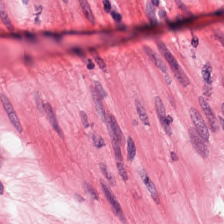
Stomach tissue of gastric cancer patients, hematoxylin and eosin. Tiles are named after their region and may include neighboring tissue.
Tissue class: smooth muscle.
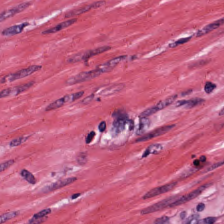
Tissue class: smooth muscle.
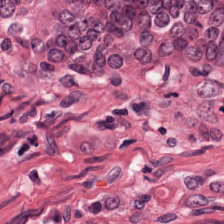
Tissue class: tumor epithelium.
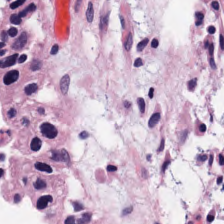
Tissue class: stroma.
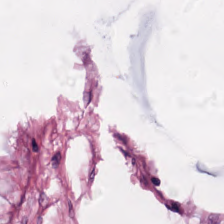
Tissue class: mucin.
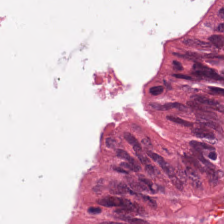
Tissue class: tumor epithelium.
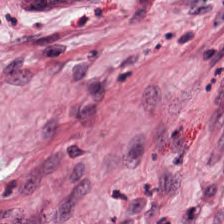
Tissue class: stroma.
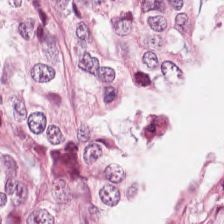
Tissue class: tumor epithelium.